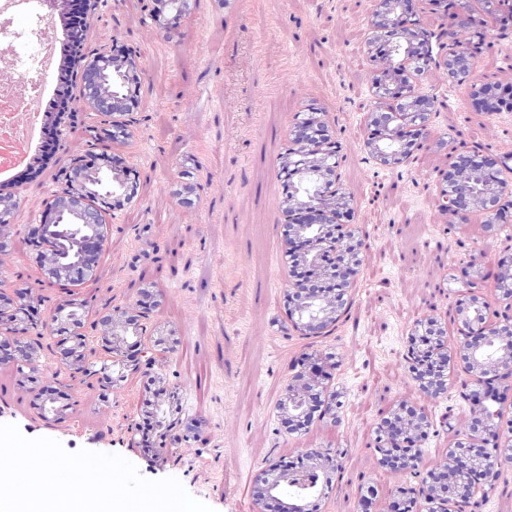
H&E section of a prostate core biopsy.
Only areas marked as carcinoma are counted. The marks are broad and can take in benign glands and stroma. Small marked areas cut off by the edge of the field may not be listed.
Adenocarcinoma, Gleason pattern 4 in about 40% and pattern 3 in about 10% of the tissue.
Cribriform pattern: absent.